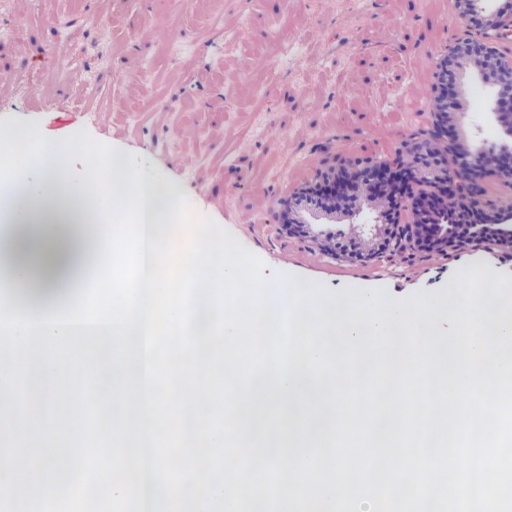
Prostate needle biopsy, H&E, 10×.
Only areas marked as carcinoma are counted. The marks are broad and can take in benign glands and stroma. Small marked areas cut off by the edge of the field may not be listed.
Benign prostatic tissue; no carcinoma.